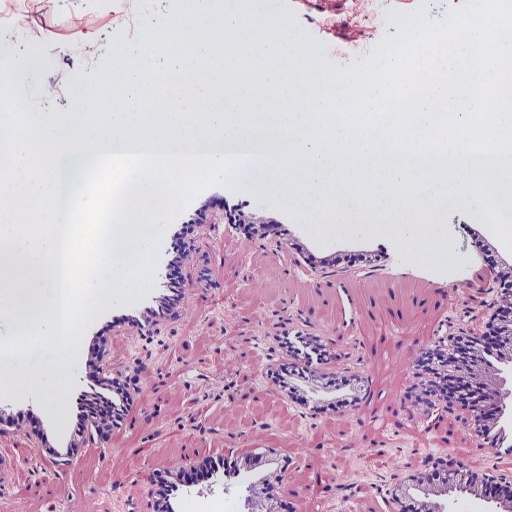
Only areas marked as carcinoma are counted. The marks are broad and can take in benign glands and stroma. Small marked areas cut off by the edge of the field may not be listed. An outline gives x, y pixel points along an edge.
Prostate tissue from a needle core, H&E.
Benign prostatic tissue; no carcinoma.